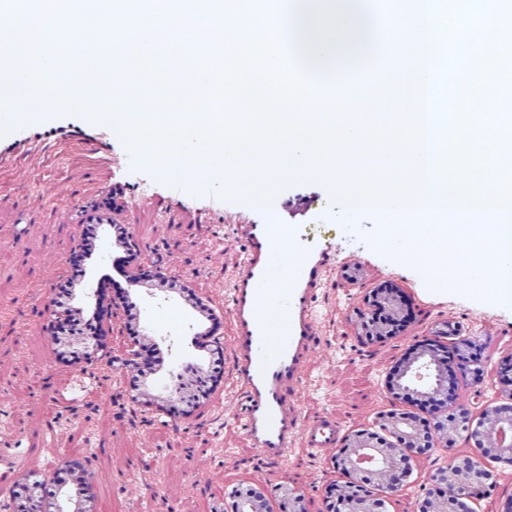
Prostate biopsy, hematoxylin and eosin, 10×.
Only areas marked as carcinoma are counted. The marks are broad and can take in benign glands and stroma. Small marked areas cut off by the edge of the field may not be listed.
Diagnosis: adenocarcinoma of the prostate
Gleason pattern 3: about 15% of the tissue